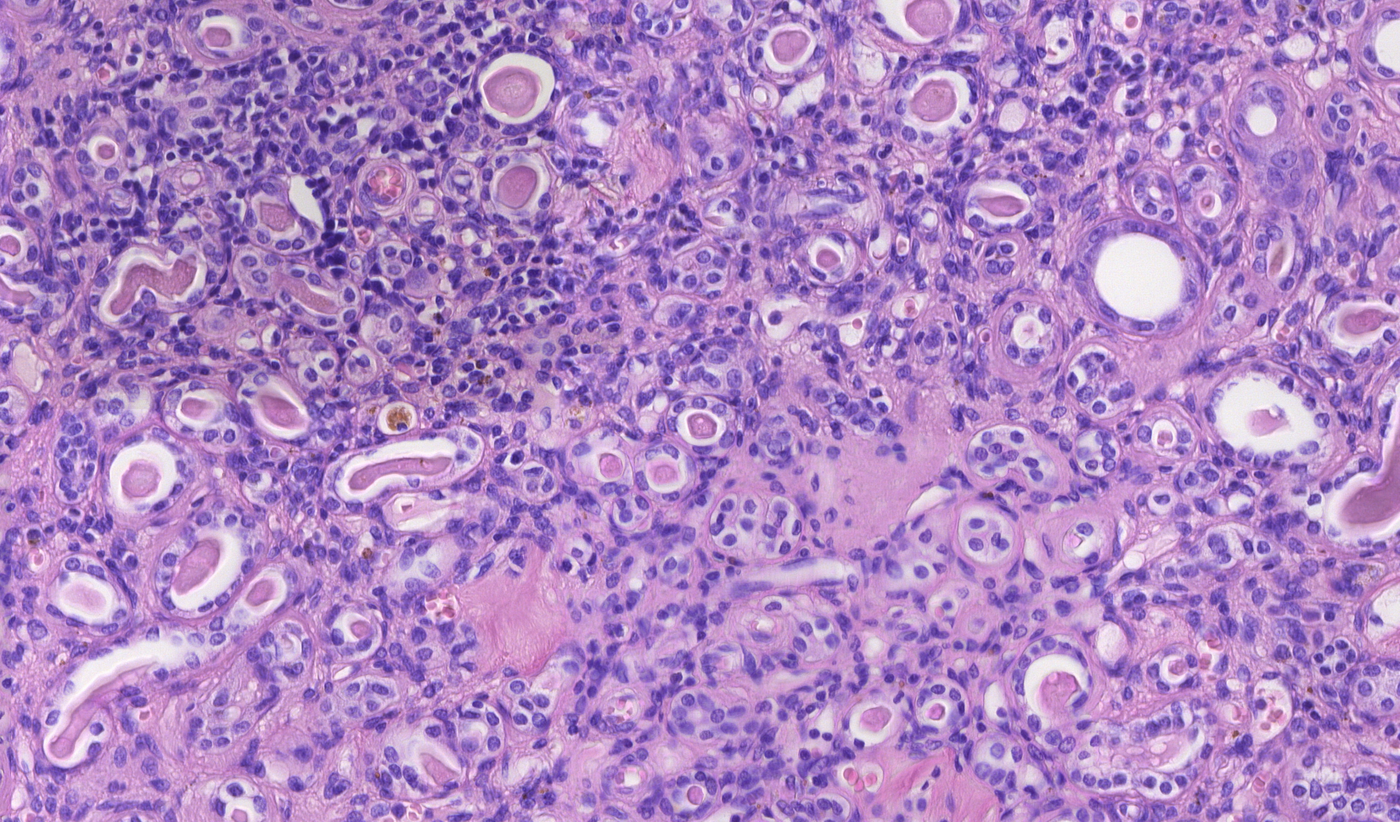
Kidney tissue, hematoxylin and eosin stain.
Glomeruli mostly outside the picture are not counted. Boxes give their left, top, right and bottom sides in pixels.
This field holds no glomerulus.